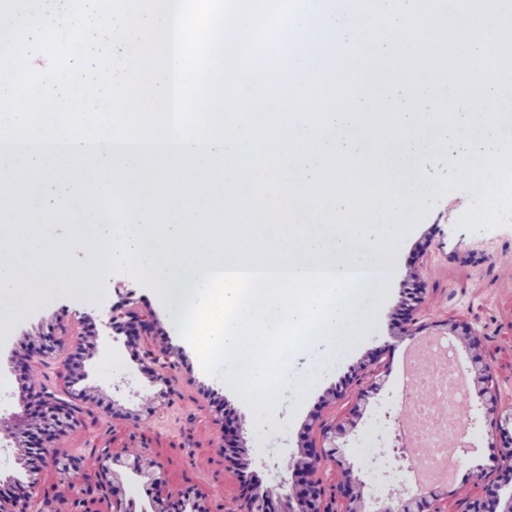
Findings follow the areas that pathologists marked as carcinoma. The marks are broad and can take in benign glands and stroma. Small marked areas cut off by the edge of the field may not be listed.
Prostate tissue from a needle core, H&E.
No carcinoma. Benign prostate.